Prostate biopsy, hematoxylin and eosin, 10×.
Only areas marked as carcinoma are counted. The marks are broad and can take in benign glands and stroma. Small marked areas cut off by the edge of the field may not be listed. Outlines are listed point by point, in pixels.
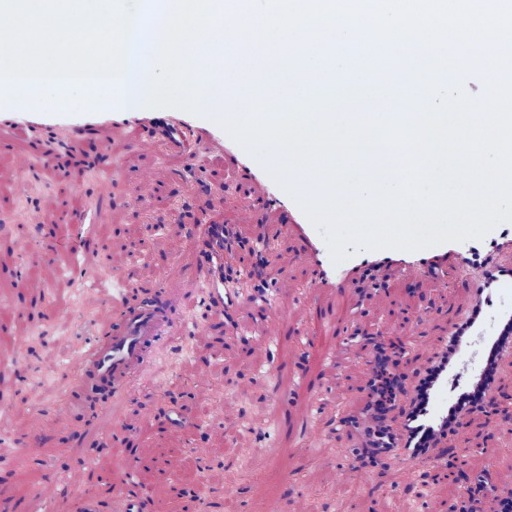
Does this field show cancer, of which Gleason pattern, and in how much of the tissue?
No carcinoma. Benign prostate.